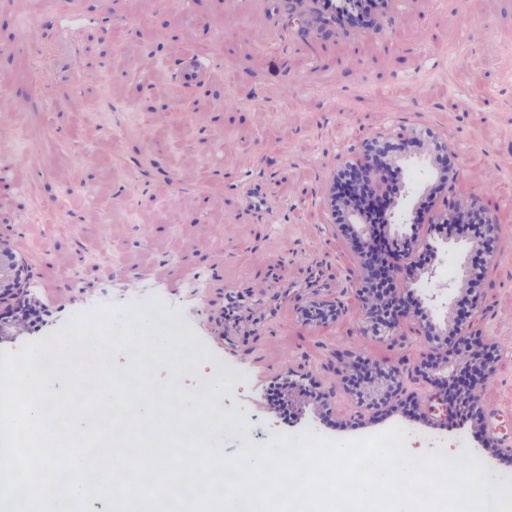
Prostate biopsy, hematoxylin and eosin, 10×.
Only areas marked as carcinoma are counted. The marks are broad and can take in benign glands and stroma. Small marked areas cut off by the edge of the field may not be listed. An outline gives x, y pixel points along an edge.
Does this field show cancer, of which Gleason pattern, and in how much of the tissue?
No carcinoma. Benign prostate.